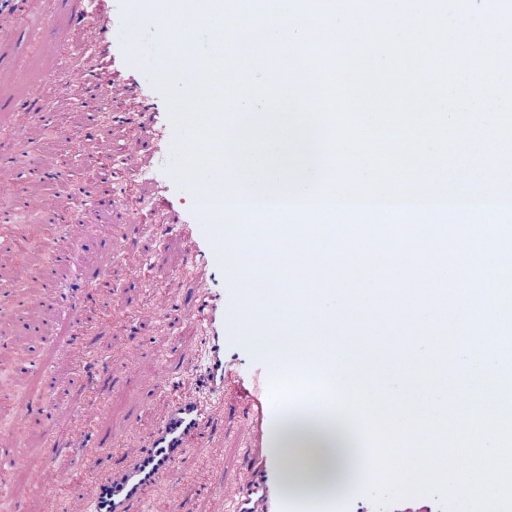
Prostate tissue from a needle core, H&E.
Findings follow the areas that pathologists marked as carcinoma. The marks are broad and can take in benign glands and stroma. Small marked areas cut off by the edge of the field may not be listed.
No carcinoma. Benign prostate.